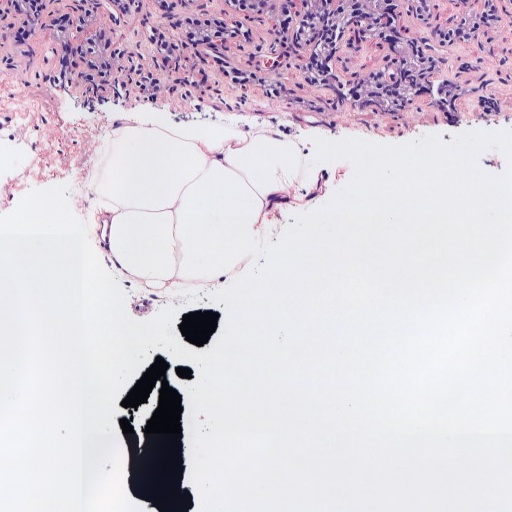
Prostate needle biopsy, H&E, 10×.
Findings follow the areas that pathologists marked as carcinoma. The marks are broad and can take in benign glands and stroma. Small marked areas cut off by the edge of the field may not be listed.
Adenocarcinoma of the prostate, Gleason pattern 4 in about 70% of the tissue.
Cribriform pattern: absent.